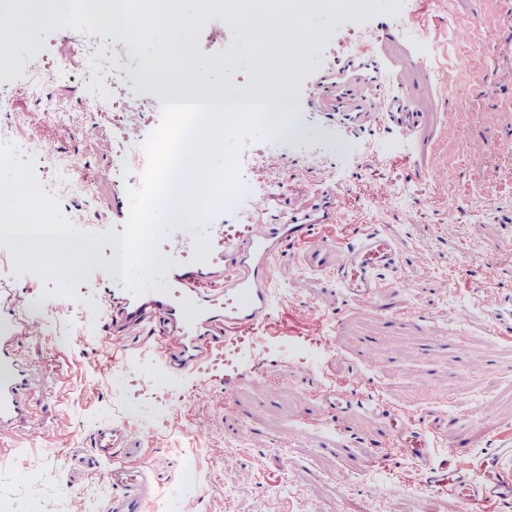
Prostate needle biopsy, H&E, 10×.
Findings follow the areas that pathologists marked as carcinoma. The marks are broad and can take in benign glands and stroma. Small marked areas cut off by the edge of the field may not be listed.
No carcinoma. Benign prostate.